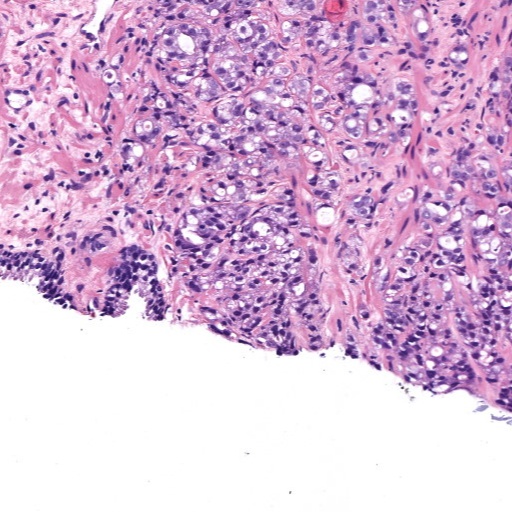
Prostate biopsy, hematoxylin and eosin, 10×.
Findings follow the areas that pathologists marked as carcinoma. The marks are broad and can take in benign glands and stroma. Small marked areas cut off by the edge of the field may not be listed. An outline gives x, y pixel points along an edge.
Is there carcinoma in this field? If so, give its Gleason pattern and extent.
Yes: adenocarcinoma, Gleason pattern 4.
Pattern 4 in about 70% of the tissue.
Cribriform pattern: absent.
Pattern 4:
(159, 0) (130, 137) (181, 130) (211, 169) (169, 222) (210, 326) (511, 386) (511, 0)